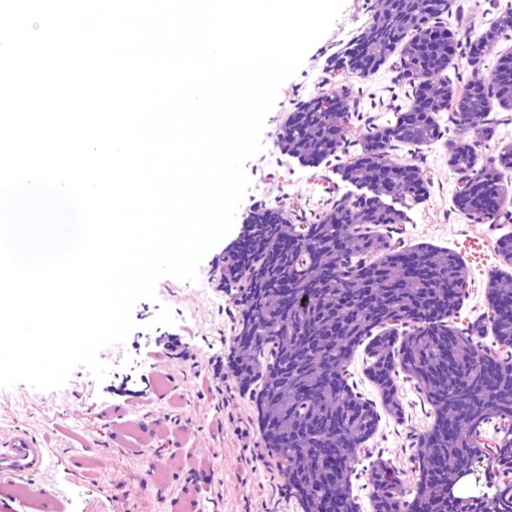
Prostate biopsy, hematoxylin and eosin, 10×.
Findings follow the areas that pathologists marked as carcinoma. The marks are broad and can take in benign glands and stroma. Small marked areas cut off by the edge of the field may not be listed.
Adenocarcinoma of the prostate, Gleason pattern 5 in about 70% of the tissue.